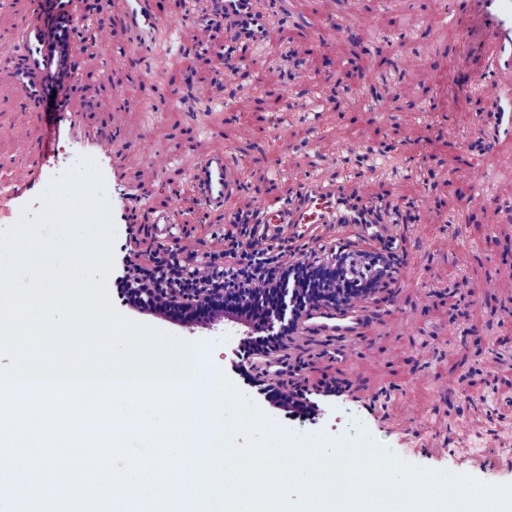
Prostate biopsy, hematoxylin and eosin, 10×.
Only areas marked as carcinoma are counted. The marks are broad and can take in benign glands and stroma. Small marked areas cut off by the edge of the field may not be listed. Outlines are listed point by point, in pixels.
No carcinoma. Benign prostate.